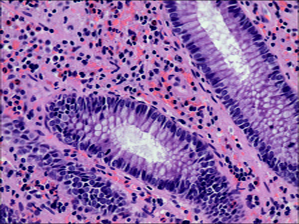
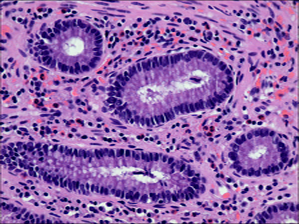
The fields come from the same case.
Colorectal biopsy, H&E, 400×.
Findings: bland colorectal crypts without dysplasia.